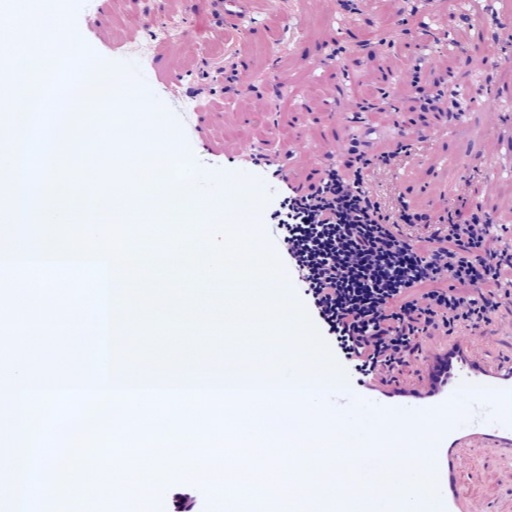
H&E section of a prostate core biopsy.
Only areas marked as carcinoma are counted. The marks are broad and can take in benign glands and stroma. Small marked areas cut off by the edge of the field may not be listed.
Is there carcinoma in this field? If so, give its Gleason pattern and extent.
No carcinoma. Benign prostate.